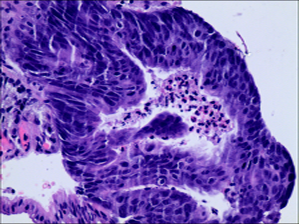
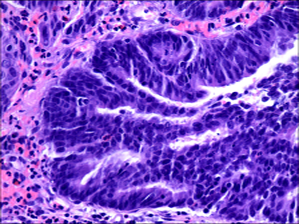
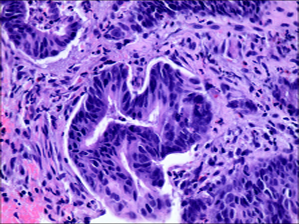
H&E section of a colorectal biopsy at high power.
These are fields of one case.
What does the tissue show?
Adenocarcinoma.